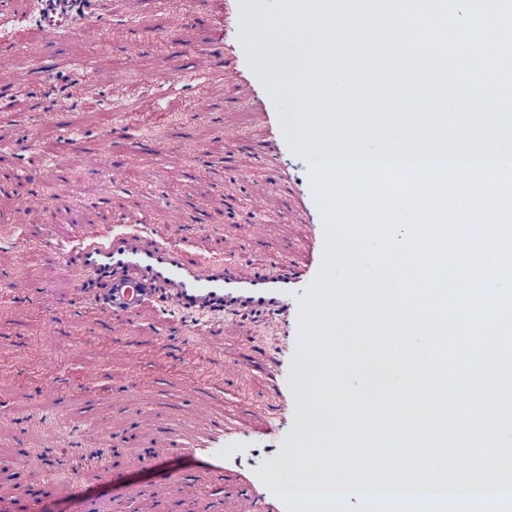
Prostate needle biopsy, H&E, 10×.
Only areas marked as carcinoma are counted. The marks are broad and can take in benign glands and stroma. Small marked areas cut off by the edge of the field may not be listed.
Benign prostatic tissue; no carcinoma.